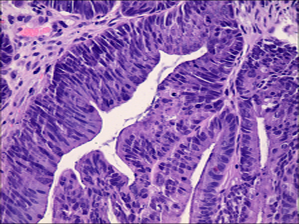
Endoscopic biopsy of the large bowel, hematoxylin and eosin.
Impression: high-grade intraepithelial neoplasia.